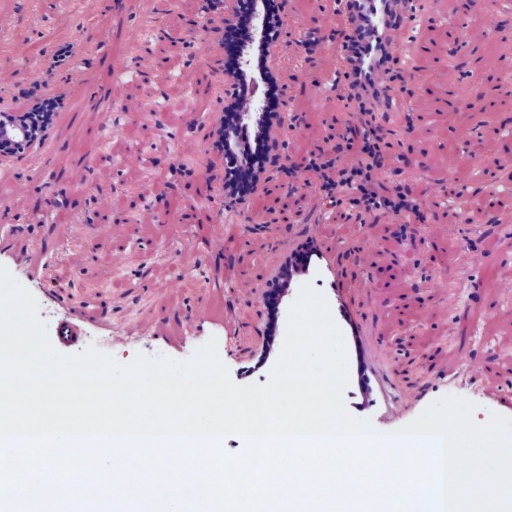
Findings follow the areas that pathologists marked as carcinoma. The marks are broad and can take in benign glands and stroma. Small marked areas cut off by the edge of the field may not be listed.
Prostate biopsy, hematoxylin and eosin, 10×.
Benign prostatic tissue; no carcinoma.